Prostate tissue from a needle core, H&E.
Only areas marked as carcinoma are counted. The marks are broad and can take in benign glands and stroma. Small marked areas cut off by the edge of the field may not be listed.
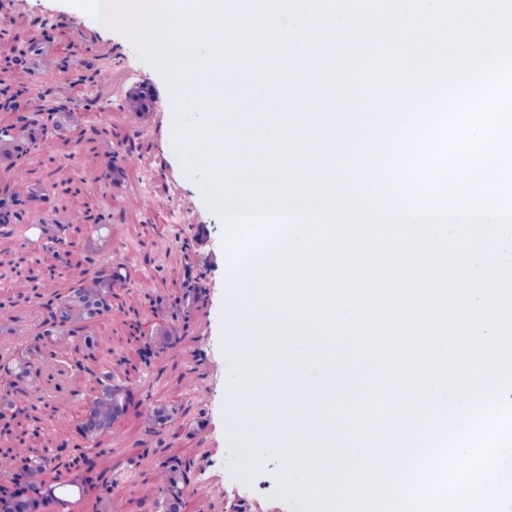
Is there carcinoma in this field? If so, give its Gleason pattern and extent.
Yes: adenocarcinoma of the prostate, Gleason pattern 4.
Pattern 4 in about 75% of the tissue.
No cribriform glands.